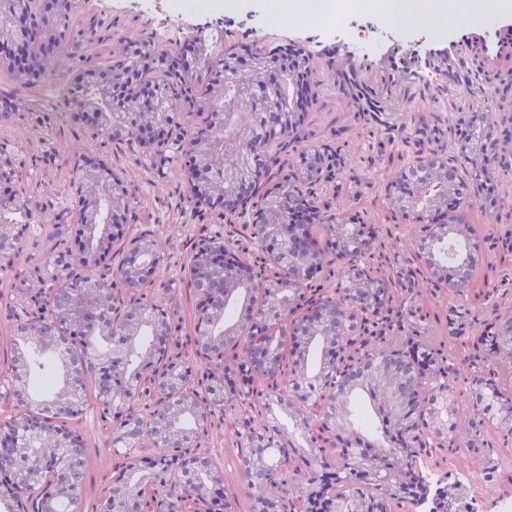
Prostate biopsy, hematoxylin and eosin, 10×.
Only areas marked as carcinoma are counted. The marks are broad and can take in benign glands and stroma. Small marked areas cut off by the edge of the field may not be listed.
Diagnosis: prostatic adenocarcinoma
Gleason pattern 4: nearly all of the tissue